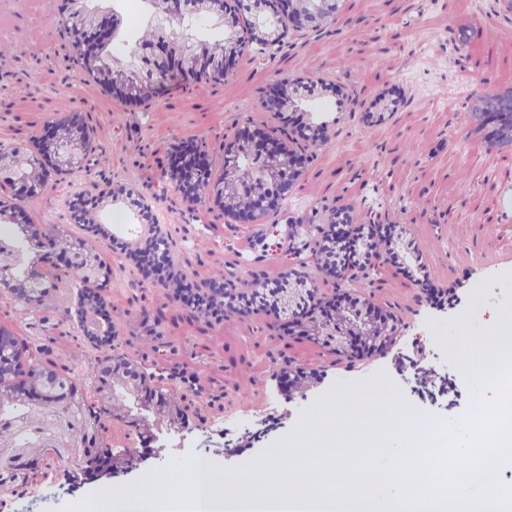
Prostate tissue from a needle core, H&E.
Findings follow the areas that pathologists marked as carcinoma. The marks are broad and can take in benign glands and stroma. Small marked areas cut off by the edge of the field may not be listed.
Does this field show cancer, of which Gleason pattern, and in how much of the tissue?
Yes: adenocarcinoma, Gleason patterns 3 and 4.
Pattern 3 in about 60% and pattern 4 in about 10% of the tissue.